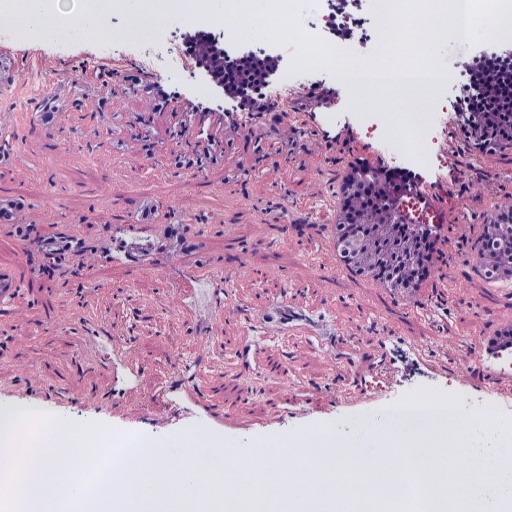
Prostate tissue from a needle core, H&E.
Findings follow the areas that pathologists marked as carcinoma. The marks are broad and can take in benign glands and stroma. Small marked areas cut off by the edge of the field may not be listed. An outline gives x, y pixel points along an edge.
Diagnosis: prostatic adenocarcinoma
Gleason pattern 5: about 25% of the tissue
Pattern 5:
(0, 197) (0, 240) (11, 254) (0, 261) (0, 300) (16, 287) (19, 275) (27, 268) (26, 246) (39, 254) (44, 260) (44, 266) (55, 278) (86, 289) (82, 277) (99, 260) (107, 259) (117, 265) (150, 266) (167, 259) (199, 261) (206, 254) (204, 247) (193, 236) (200, 225) (196, 210) (179, 219) (159, 222) (153, 232) (146, 229) (148, 221) (157, 214) (155, 199) (152, 197) (144, 198) (131, 211) (132, 221) (141, 230) (136, 233) (121, 233) (107, 247) (86, 246) (72, 238) (44, 238) (36, 229) (16, 231) (17, 223) (29, 214) (31, 208) (13, 199)
(0, 49) (0, 166) (15, 159) (17, 152) (17, 122) (5, 109) (2, 99) (9, 93) (21, 108) (20, 127) (30, 133) (50, 125) (54, 117) (65, 112) (68, 114) (70, 125) (88, 123) (94, 129) (98, 139) (97, 147) (102, 154) (135, 148) (137, 151) (133, 157) (148, 168) (155, 166) (160, 147) (168, 142) (173, 146) (170, 154) (170, 173) (174, 177) (184, 177) (197, 169) (202, 162) (211, 162) (218, 156) (223, 134) (217, 123) (217, 126) (213, 124) (215, 120) (212, 117) (206, 118) (194, 128) (190, 118) (179, 119) (174, 123) (176, 128) (174, 133) (167, 135) (165, 128) (144, 123) (155, 114) (155, 108) (153, 111) (135, 113) (118, 123) (111, 111) (111, 105) (123, 96) (120, 89) (114, 86) (88, 92) (79, 86) (59, 81) (45, 85) (32, 96) (26, 96) (11, 89) (7, 76) (4, 75) (7, 57) (3, 49)
(354, 154) (334, 203) (336, 270) (355, 280) (375, 279) (389, 300) (408, 301) (428, 286) (444, 259) (449, 259) (478, 282) (486, 295) (486, 358) (511, 352) (511, 323) (502, 319) (492, 303) (494, 280) (511, 271) (511, 209) (495, 214) (477, 245) (463, 250) (438, 247) (433, 243) (433, 228) (442, 211) (441, 181) (447, 171) (439, 170) (429, 180) (421, 180)
(511, 57) (482, 58) (468, 65) (453, 87) (447, 110) (464, 139) (452, 148) (450, 160) (460, 150) (511, 153)